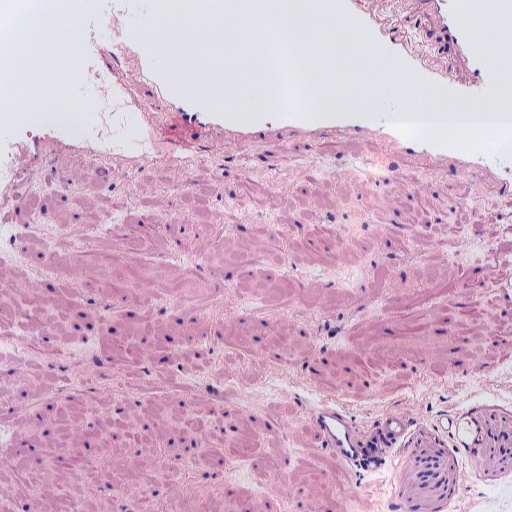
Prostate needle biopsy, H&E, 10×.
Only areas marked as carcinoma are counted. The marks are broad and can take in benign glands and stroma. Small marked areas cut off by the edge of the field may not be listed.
Benign prostatic tissue; no carcinoma.